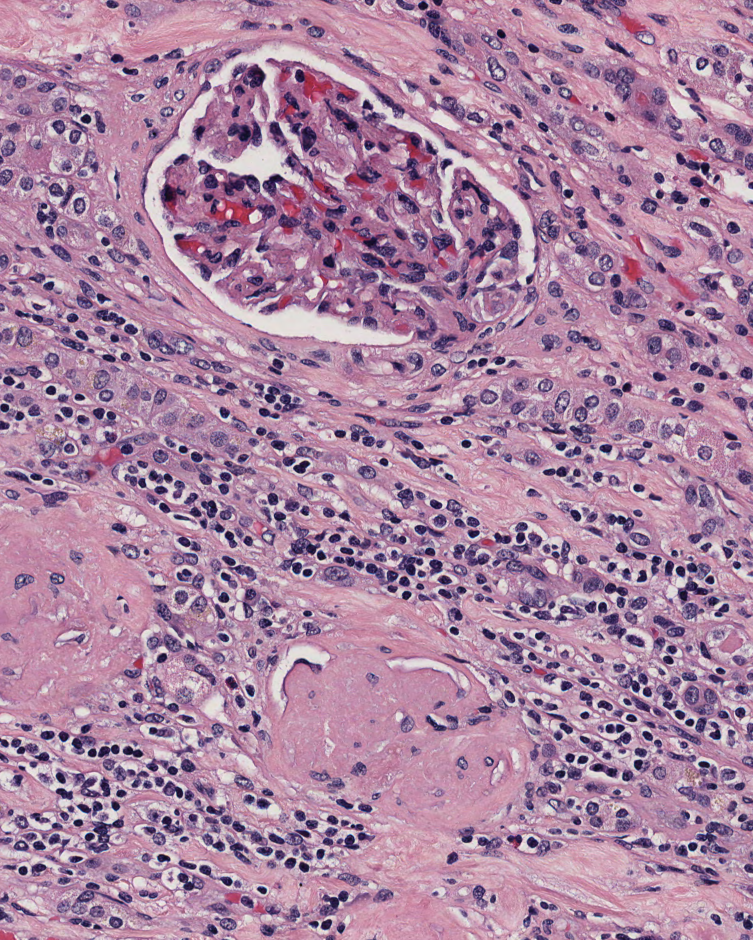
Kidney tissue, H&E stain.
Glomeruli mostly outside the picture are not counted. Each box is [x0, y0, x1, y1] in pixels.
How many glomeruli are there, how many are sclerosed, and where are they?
3 glomeruli: 1 non-sclerosed and 2 sclerotic.
Sclerotic:
- [0, 496, 160, 713] (cut by the edge)
- [261, 619, 533, 832]
Non-sclerosed:
- [140, 37, 544, 355]